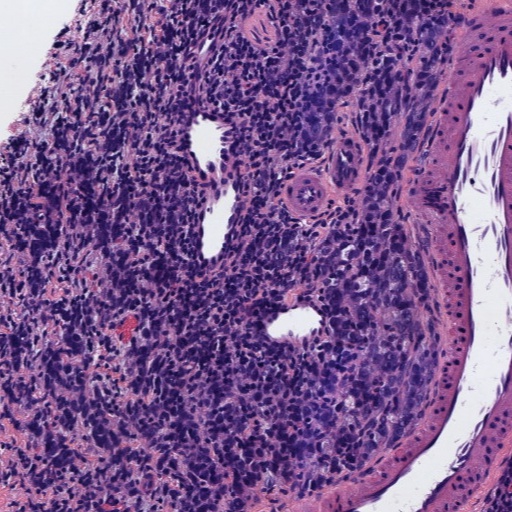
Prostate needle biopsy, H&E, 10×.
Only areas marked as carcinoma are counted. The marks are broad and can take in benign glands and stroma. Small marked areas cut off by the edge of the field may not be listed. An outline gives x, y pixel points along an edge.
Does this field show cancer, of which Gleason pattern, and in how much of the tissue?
Yes: adenocarcinoma of the prostate, Gleason pattern 5.
Pattern 5 in about 50% of the tissue.
Pattern 5:
7,190 0,511 239,511 245,476 291,484 375,462 443,414 453,367 423,293 277,371 229,333 211,291 180,279 105,142 61,134
498,0 292,0 301,15 294,51 235,99 258,136 263,170 279,173 337,131 363,126 375,173 394,185 412,157 409,100 431,49